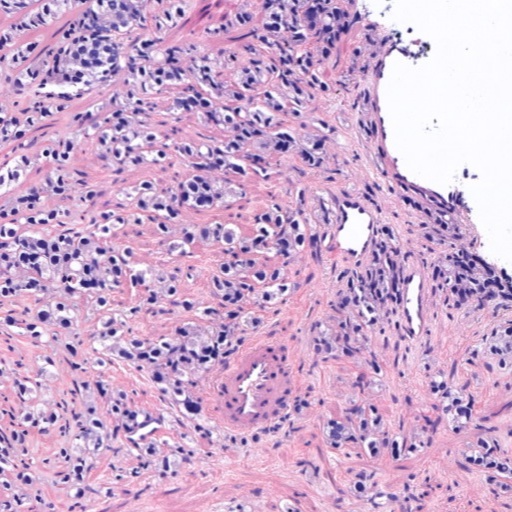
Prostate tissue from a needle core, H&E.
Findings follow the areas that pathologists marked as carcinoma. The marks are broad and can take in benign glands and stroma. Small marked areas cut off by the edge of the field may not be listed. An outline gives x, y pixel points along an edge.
Diagnosis: adenocarcinoma
Gleason pattern 5: under 5% of the tissue
Pattern 5:
4,65 12,69 19,68 37,49 38,42 36,40 22,42 17,45 18,39 34,30 51,26 60,18 66,17 90,2 90,0 0,0 0,11 6,16 13,16 19,11 36,5 43,0 45,1 36,8 17,17 2,29 0,50 4,49 5,46 10,48 6,51
37,305 33,310 35,319 44,324 57,327 62,332 66,341 64,345 68,356 70,358 75,358 78,355 78,346 73,333 80,329 81,322 78,328 75,322 77,310 71,304 56,298 51,298 47,302